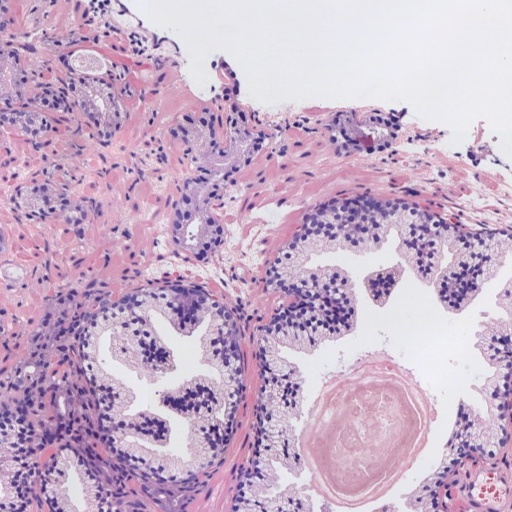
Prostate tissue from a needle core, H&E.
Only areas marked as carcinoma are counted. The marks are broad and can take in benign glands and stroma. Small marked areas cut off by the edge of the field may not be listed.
Adenocarcinoma of the prostate, Gleason pattern 4 in about 20% of the tissue.